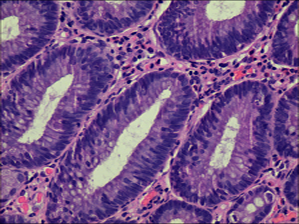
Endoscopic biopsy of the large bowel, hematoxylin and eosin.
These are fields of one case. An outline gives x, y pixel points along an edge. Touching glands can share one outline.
Glands in the picture above:
(59, 0) (0, 0) (0, 74) (13, 71) (48, 44) (58, 19)
(112, 57) (97, 47) (55, 44) (17, 74) (0, 96) (0, 162) (39, 169) (52, 163) (111, 82)
(18, 172) (0, 169) (0, 207) (3, 206) (15, 190) (23, 184) (22, 176)
(186, 74) (148, 73) (102, 109) (59, 163) (46, 223) (98, 223) (155, 178) (194, 98)
(76, 18) (92, 31) (112, 35) (143, 20) (154, 0) (71, 0)
(149, 223) (211, 223) (211, 216) (207, 211) (183, 201) (170, 200) (160, 206)
(157, 41) (178, 60) (231, 54) (250, 44) (275, 0) (172, 0) (158, 19)
(263, 83) (245, 81) (216, 94) (174, 159) (170, 182) (177, 195) (212, 206) (257, 179) (267, 163) (272, 106)
(270, 189) (259, 186) (247, 195) (240, 197) (227, 213) (227, 223) (258, 223) (270, 210)
(290, 0) (273, 38) (271, 59) (280, 64) (298, 65) (298, 0)
(298, 84) (285, 92) (275, 112) (275, 144) (284, 156) (298, 157)
(297, 166) (291, 172) (288, 177) (285, 187) (285, 195) (293, 205) (298, 207) (298, 166)
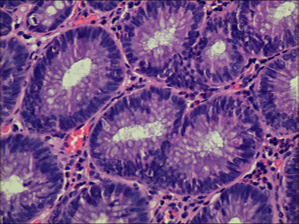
Glands in the picture above:
(11, 39) (0, 40) (0, 122) (15, 104) (28, 61) (26, 47)
(40, 138) (21, 134) (0, 138) (0, 223) (32, 223) (57, 195) (64, 174) (52, 145)
(103, 28) (68, 30) (44, 48) (20, 111) (30, 129) (58, 136) (78, 128) (115, 94) (122, 71) (112, 36)
(30, 30) (47, 32) (55, 28) (71, 12) (71, 0) (34, 0) (27, 15)
(147, 202) (137, 188) (102, 179) (89, 189) (76, 189) (64, 197) (48, 223) (151, 223)
(89, 4) (95, 8) (98, 8) (101, 10) (107, 10) (113, 8) (121, 0) (87, 0)
(91, 135) (101, 170) (181, 195) (205, 194) (247, 171) (262, 141) (258, 117) (239, 100) (189, 109) (154, 86) (109, 107)
(121, 28) (126, 58) (138, 73) (203, 92) (229, 84) (249, 58) (298, 44) (298, 0) (241, 0) (235, 12) (207, 23) (196, 46) (203, 13) (190, 0) (142, 0)
(271, 207) (255, 186) (236, 183) (205, 206) (191, 223) (270, 223)
(298, 49) (271, 64) (261, 78) (263, 114) (282, 134) (298, 133)
(298, 148) (287, 157) (283, 172) (283, 207) (287, 223) (298, 223)
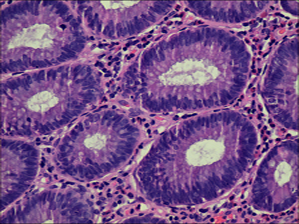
Glands in the picture above:
(0, 10) (0, 73) (55, 65) (84, 50) (81, 28) (61, 0) (16, 0)
(99, 77) (89, 66) (0, 81) (0, 133) (34, 136) (61, 128) (86, 104) (102, 97)
(21, 141) (0, 139) (0, 210) (21, 195) (35, 176) (38, 154)
(92, 204) (80, 189) (43, 190) (23, 199) (0, 217) (0, 223) (91, 223)
(125, 114) (89, 113) (61, 138) (61, 167) (78, 180) (93, 180) (121, 168) (138, 135)
(72, 0) (91, 28) (119, 39) (156, 24) (174, 5) (174, 0)
(250, 55) (238, 37) (222, 30) (183, 30) (141, 52) (119, 85) (155, 112) (216, 107) (241, 94)
(165, 221) (162, 218) (156, 217) (150, 213) (146, 215) (131, 217) (126, 219) (122, 223) (165, 223)
(249, 120) (226, 112) (163, 132) (138, 166) (147, 198) (159, 205) (191, 205) (228, 191) (253, 157) (255, 129)
(184, 0) (188, 8) (197, 16) (231, 22) (254, 19) (259, 16) (260, 10) (267, 0)
(298, 139) (272, 148) (258, 166) (251, 191) (255, 208) (286, 210) (298, 199)
(279, 45) (266, 70) (262, 97) (271, 118) (298, 129) (298, 37)
Diagnosis: low-grade intraepithelial neoplasia.